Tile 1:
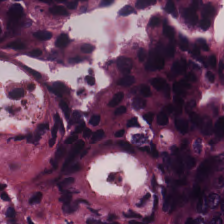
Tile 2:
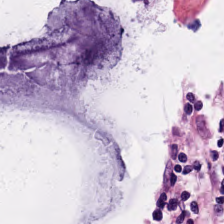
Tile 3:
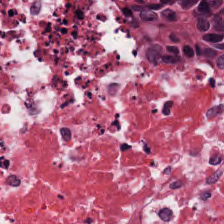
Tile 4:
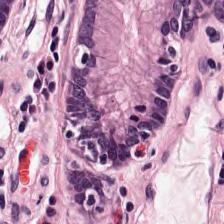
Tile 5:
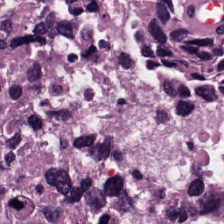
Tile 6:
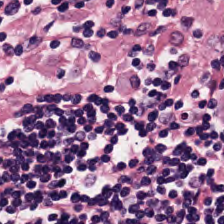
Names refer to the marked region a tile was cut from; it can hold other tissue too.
Gastric cancer specimens, H&E, small tiles scanned at 20×.
Tile 1: tumor epithelium.
Tile 2: mucin.
Tile 3: debris.
Tile 4: normal gastric mucosa.
Tile 5: debris.
Tile 6: lymphocyte aggregate.